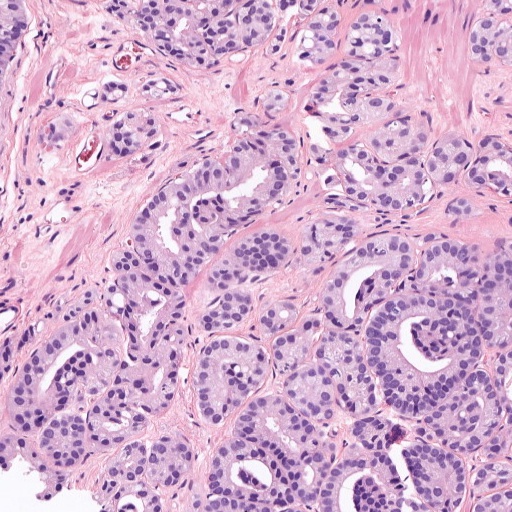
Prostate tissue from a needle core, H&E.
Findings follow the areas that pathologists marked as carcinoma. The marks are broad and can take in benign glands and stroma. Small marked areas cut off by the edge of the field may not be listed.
Adenocarcinoma of the prostate, Gleason pattern 4 in about 40% and pattern 3 in under 5% of the tissue.
Cribriform pattern: absent.